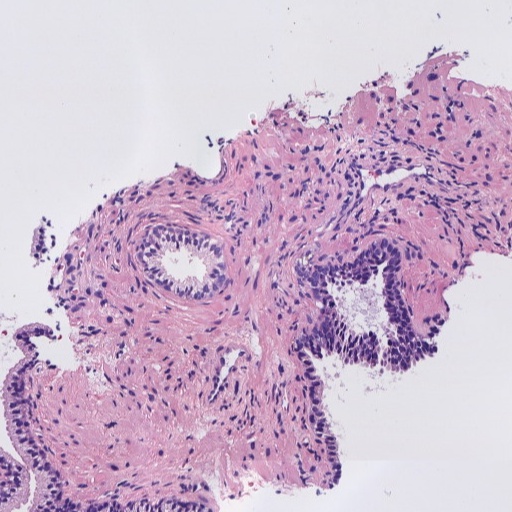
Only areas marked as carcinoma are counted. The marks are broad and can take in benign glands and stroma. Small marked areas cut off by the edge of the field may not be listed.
H&E section of a prostate core biopsy.
Benign prostatic tissue; no carcinoma.